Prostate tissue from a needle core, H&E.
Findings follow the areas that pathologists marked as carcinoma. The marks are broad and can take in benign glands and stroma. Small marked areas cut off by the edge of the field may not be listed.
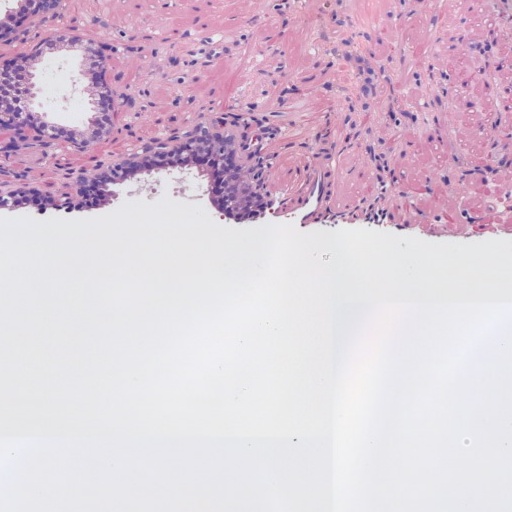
No carcinoma. Benign prostate.